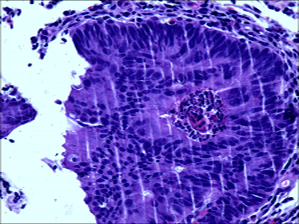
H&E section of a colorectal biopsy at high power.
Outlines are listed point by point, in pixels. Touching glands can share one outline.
Diagnosis: adenocarcinoma.
Tumor:
12,86 5,86 4,91 0,93 0,138 33,119 35,115 34,109
69,28 91,67 64,103 76,125 63,167 97,223 247,223 298,151 298,96 280,55 196,18; excluding 208,87 226,107 226,123 219,133 208,140 196,142 186,137 174,124 162,121 161,116 176,100 196,88